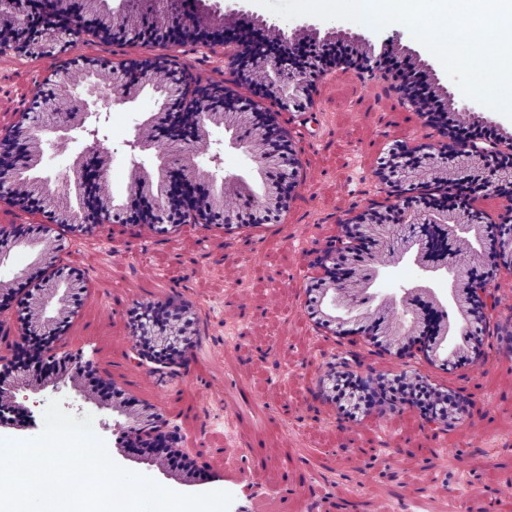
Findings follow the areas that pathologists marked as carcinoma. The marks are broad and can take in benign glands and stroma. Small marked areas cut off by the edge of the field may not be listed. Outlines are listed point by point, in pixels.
Prostate biopsy, hematoxylin and eosin, 10×.
Benign prostatic tissue; no carcinoma.